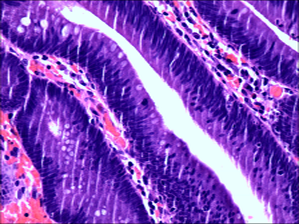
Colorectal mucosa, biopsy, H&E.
Impression: low-grade dysplasia (intraepithelial neoplasia).